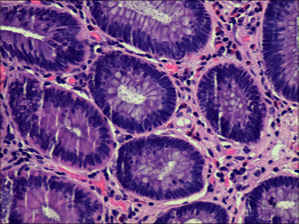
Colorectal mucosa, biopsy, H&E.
The findings are those of low-grade intraepithelial neoplasia.